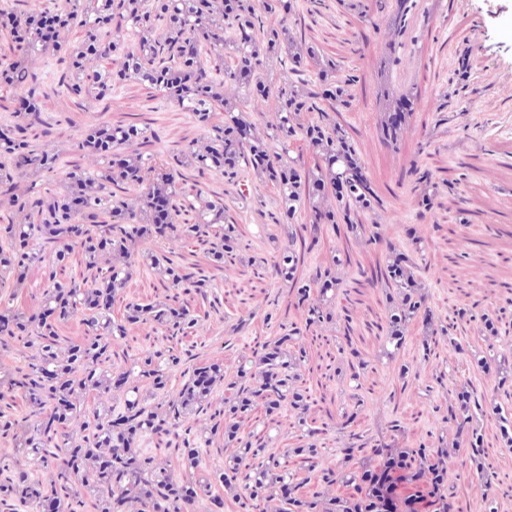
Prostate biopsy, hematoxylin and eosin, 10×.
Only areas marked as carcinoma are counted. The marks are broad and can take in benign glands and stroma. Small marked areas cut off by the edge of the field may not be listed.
Prostatic adenocarcinoma, Gleason pattern 5 in nearly all of the tissue.